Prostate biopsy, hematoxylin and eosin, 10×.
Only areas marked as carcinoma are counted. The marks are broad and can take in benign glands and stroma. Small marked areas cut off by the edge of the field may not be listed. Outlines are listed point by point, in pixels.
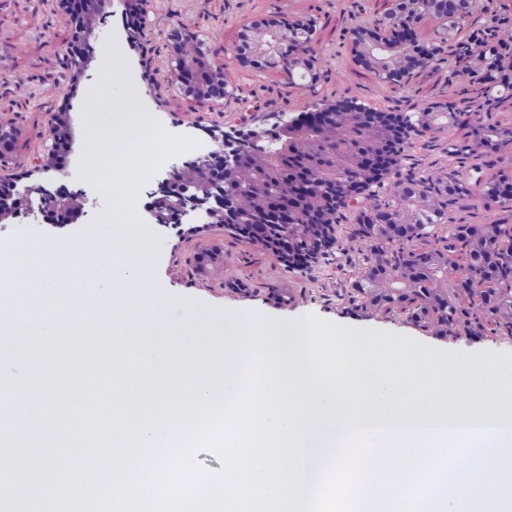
Diagnosis: prostatic adenocarcinoma
Gleason pattern 5: about 50% of the tissue
Gleason pattern 4: about 20% of the tissue
Pattern 5:
152,31 159,80 190,104 228,101 228,64 297,98 321,93 340,62 385,89 416,73 462,86 420,108 387,193 359,209 318,268 272,279 217,241 184,254 191,280 279,306 392,318 443,339 511,341 511,0 384,0 361,19 246,18 225,35 165,21
Pattern 4:
20,118 0,119 0,216 10,206 11,192 17,181 19,165 30,152 30,133
410,135 375,108 332,102 175,170 157,193 175,204 219,198 233,229 298,270 327,254 350,205 401,163